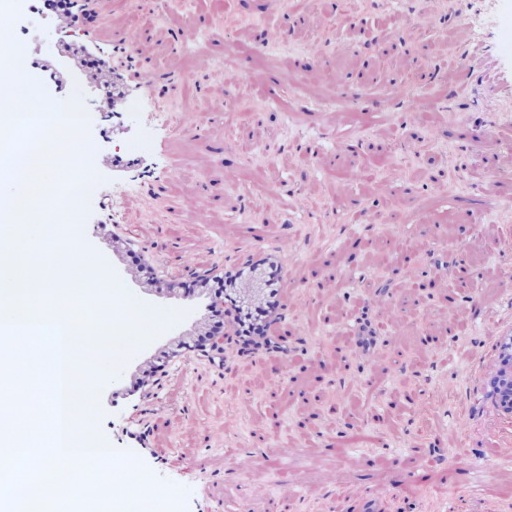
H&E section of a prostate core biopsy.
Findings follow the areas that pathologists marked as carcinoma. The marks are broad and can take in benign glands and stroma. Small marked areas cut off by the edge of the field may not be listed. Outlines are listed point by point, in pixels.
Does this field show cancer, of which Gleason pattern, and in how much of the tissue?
Benign prostatic tissue; no carcinoma.